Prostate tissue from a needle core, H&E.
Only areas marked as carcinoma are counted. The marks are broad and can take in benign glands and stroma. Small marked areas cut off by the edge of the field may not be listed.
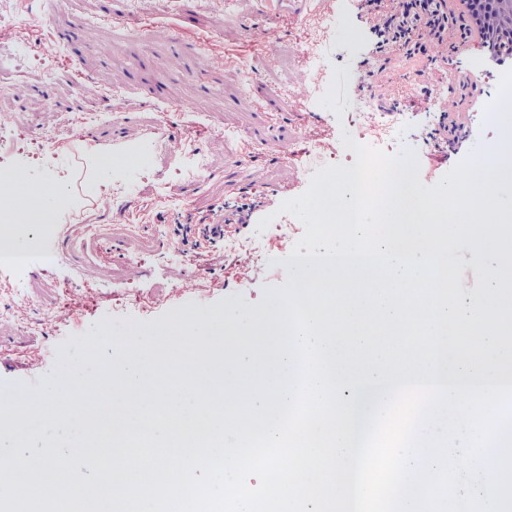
Benign prostatic tissue; no carcinoma.